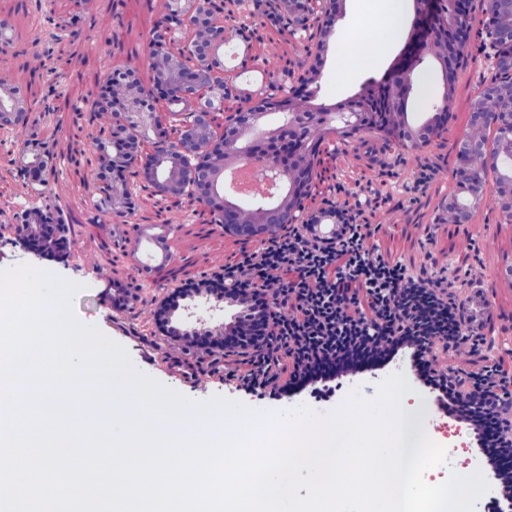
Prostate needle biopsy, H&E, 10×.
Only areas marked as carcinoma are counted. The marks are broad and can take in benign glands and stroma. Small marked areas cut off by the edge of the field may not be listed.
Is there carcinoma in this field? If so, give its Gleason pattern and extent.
Yes: adenocarcinoma of the prostate, Gleason pattern 4.
Pattern 4 in about 85% of the tissue.